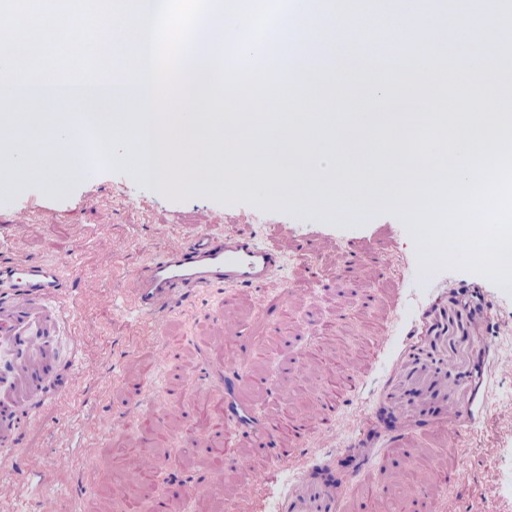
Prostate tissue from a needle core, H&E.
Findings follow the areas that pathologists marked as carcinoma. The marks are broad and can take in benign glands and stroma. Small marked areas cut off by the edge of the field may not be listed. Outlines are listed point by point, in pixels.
Benign prostatic tissue; no carcinoma.